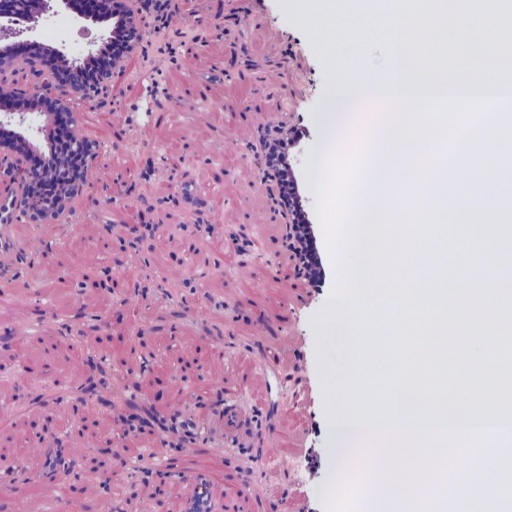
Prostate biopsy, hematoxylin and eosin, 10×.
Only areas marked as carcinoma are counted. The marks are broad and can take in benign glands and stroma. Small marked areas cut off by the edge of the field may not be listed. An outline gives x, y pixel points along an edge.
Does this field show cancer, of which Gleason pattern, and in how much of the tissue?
Benign prostatic tissue; no carcinoma.